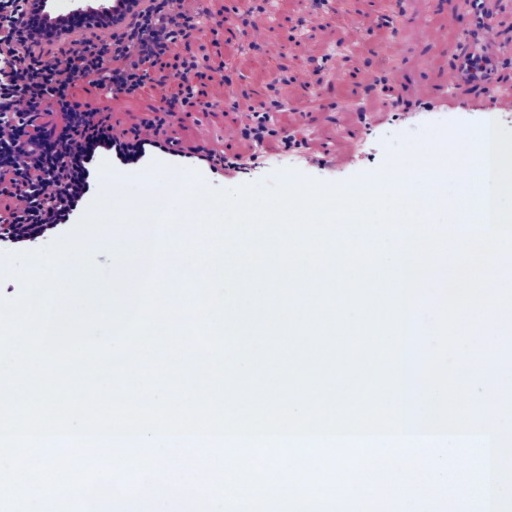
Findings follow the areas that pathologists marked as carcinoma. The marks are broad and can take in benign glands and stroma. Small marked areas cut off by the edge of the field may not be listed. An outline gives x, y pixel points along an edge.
Prostate tissue from a needle core, H&E.
Benign prostatic tissue; no carcinoma.